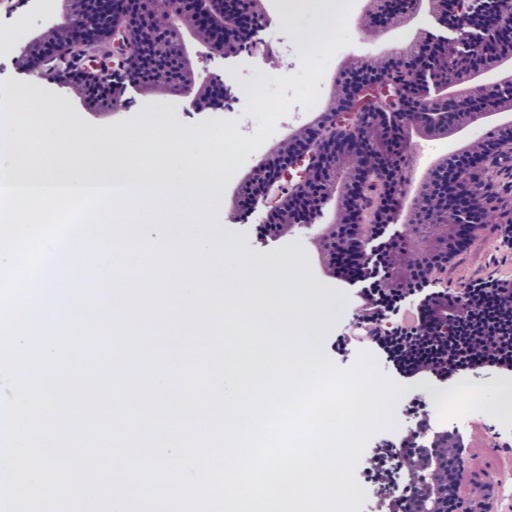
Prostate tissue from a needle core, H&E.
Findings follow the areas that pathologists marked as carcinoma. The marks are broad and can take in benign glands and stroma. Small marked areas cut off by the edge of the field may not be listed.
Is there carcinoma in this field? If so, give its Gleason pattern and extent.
Yes: prostatic adenocarcinoma, Gleason pattern 4.
Pattern 4 in about 85% of the tissue.